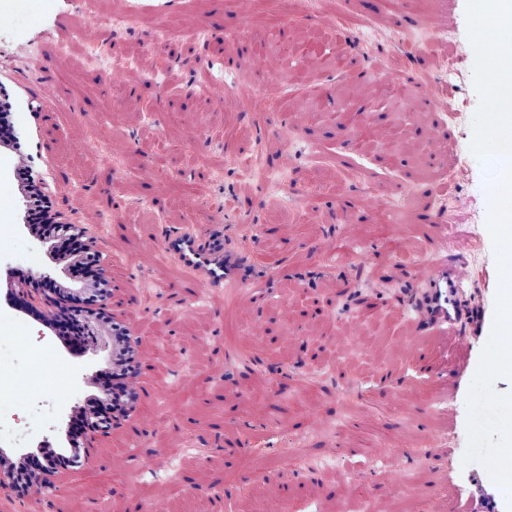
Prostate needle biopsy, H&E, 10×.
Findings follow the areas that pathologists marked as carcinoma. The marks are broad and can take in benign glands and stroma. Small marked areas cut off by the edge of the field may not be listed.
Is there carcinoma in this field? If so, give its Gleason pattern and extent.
Benign prostatic tissue; no carcinoma.